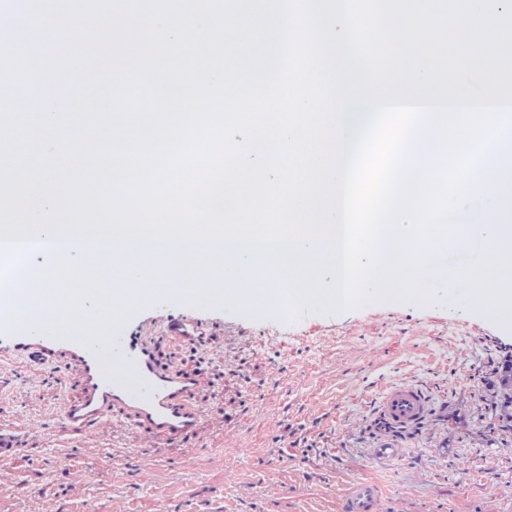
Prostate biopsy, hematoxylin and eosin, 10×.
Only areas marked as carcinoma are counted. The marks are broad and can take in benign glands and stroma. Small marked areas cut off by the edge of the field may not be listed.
Prostatic adenocarcinoma, Gleason pattern 4 in about 5% of the tissue.
Cribriform pattern: absent.